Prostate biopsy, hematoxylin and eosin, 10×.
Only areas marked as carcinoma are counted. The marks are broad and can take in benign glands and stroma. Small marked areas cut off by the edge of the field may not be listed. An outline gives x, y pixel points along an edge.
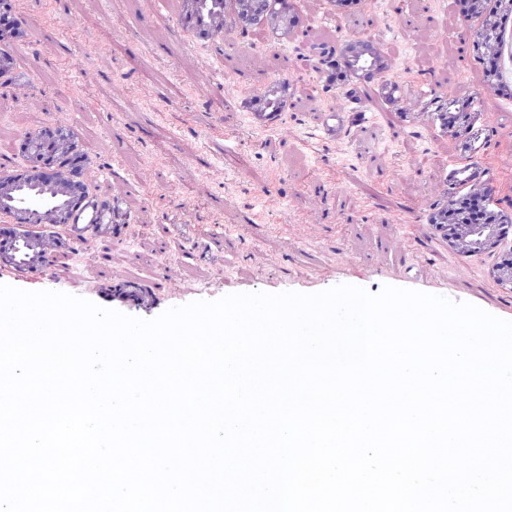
Adenocarcinoma of the prostate, Gleason pattern 3 in about 45% of the tissue.
Pattern 3:
(0, 0) (0, 281) (69, 287) (79, 262) (120, 247) (141, 231) (147, 214) (132, 192) (97, 171) (65, 110) (40, 106) (21, 91) (16, 67) (33, 26) (16, 0)
(157, 0) (181, 44) (238, 33) (257, 43) (229, 96) (238, 129) (266, 135) (318, 103) (372, 99) (428, 152) (430, 235) (511, 305) (511, 136) (469, 65) (490, 0)